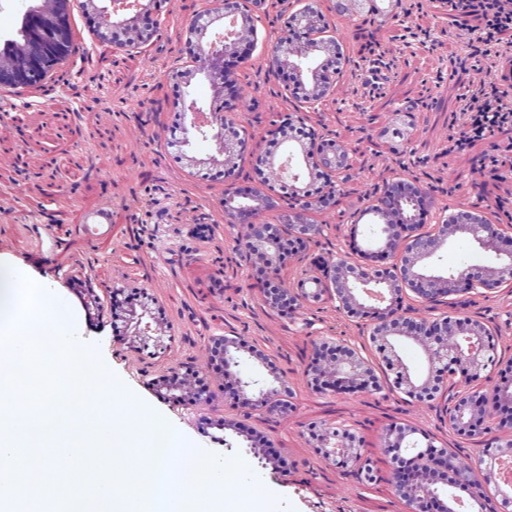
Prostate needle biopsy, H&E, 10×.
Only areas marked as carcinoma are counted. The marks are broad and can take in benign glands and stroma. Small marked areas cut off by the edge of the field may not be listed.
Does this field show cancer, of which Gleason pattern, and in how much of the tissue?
Yes: adenocarcinoma, Gleason pattern 3.
Pattern 3 in about 40% of the tissue.